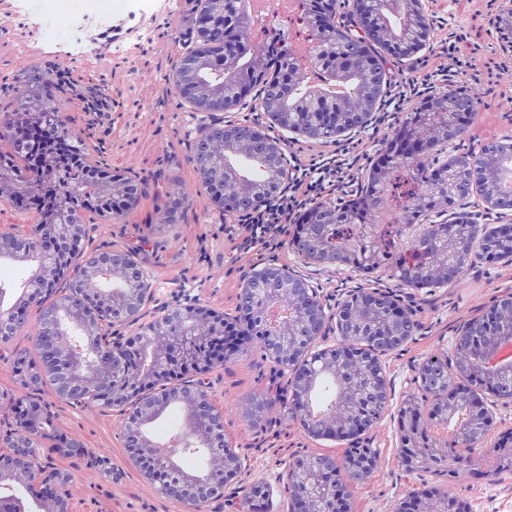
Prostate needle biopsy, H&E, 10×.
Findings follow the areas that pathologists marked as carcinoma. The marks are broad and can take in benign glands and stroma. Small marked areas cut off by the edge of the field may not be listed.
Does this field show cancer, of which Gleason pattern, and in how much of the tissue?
Yes: adenocarcinoma, Gleason pattern 3.
Pattern 3 in about 90% of the tissue.